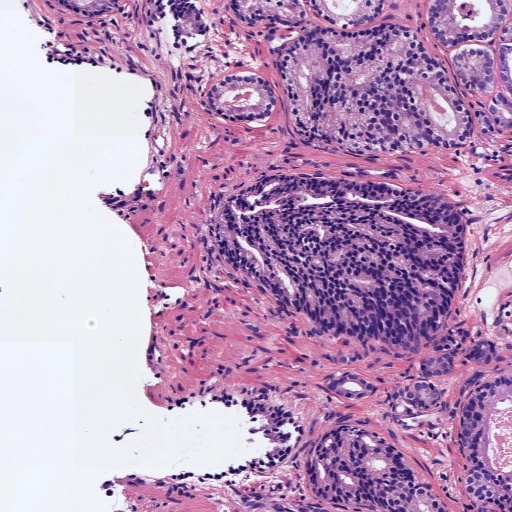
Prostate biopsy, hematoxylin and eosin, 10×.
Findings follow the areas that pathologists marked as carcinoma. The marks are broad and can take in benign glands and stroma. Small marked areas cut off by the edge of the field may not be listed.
Adenocarcinoma of the prostate, Gleason pattern 4 in about 35% and pattern 3 in under 5% of the tissue.
There is a cribriform component.